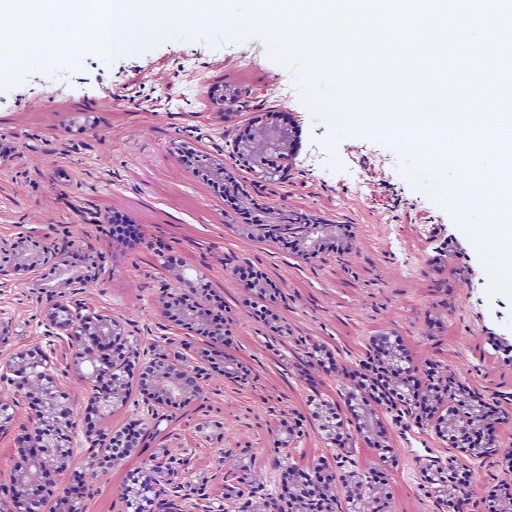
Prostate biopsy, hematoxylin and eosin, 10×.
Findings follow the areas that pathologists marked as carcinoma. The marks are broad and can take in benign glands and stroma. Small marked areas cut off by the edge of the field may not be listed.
Adenocarcinoma of the prostate, Gleason pattern 3 in about 30% and pattern 4 in under 5% of the tissue.